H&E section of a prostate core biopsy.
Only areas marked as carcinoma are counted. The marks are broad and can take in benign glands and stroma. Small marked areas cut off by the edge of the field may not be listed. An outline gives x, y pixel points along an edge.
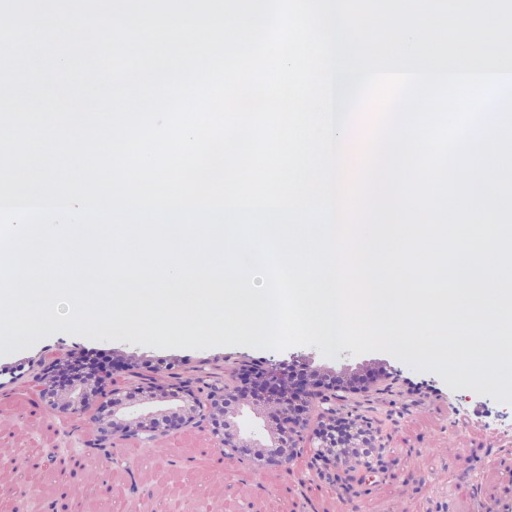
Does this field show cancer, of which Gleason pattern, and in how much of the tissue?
No carcinoma. Benign prostate.